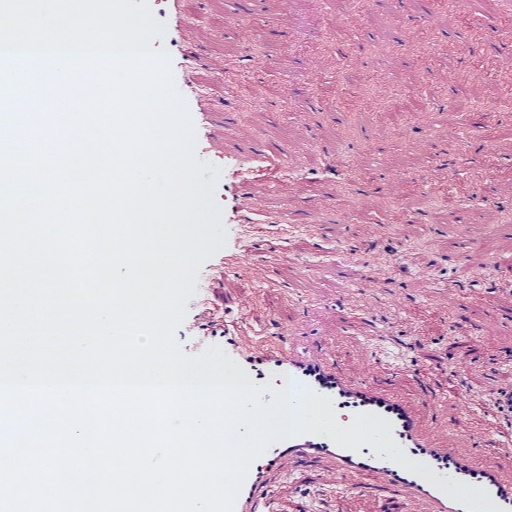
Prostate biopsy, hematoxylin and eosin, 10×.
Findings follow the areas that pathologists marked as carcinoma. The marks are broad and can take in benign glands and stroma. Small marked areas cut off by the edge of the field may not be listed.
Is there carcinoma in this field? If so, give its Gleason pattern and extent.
Benign prostatic tissue; no carcinoma.